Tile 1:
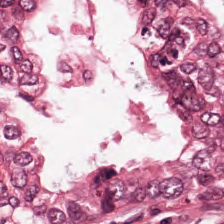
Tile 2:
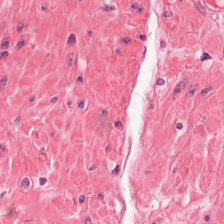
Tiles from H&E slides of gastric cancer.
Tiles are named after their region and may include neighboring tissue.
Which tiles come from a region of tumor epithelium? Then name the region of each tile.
Tile 1.
Tile 1: tumor epithelium.
Tile 2: smooth muscle.